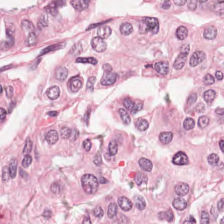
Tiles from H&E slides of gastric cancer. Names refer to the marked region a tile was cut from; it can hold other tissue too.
Tissue type: tumor epithelium.